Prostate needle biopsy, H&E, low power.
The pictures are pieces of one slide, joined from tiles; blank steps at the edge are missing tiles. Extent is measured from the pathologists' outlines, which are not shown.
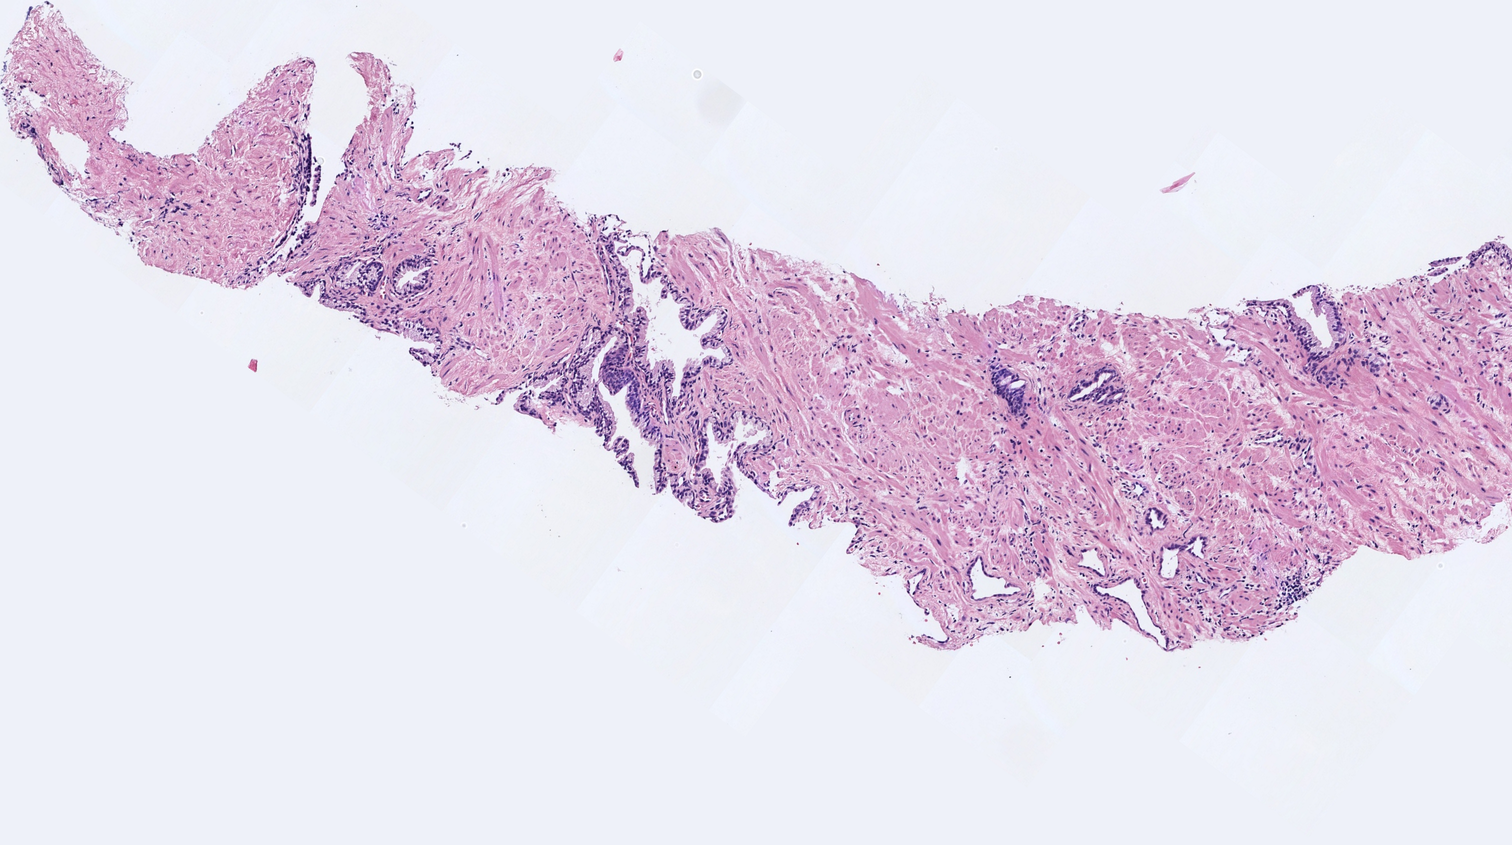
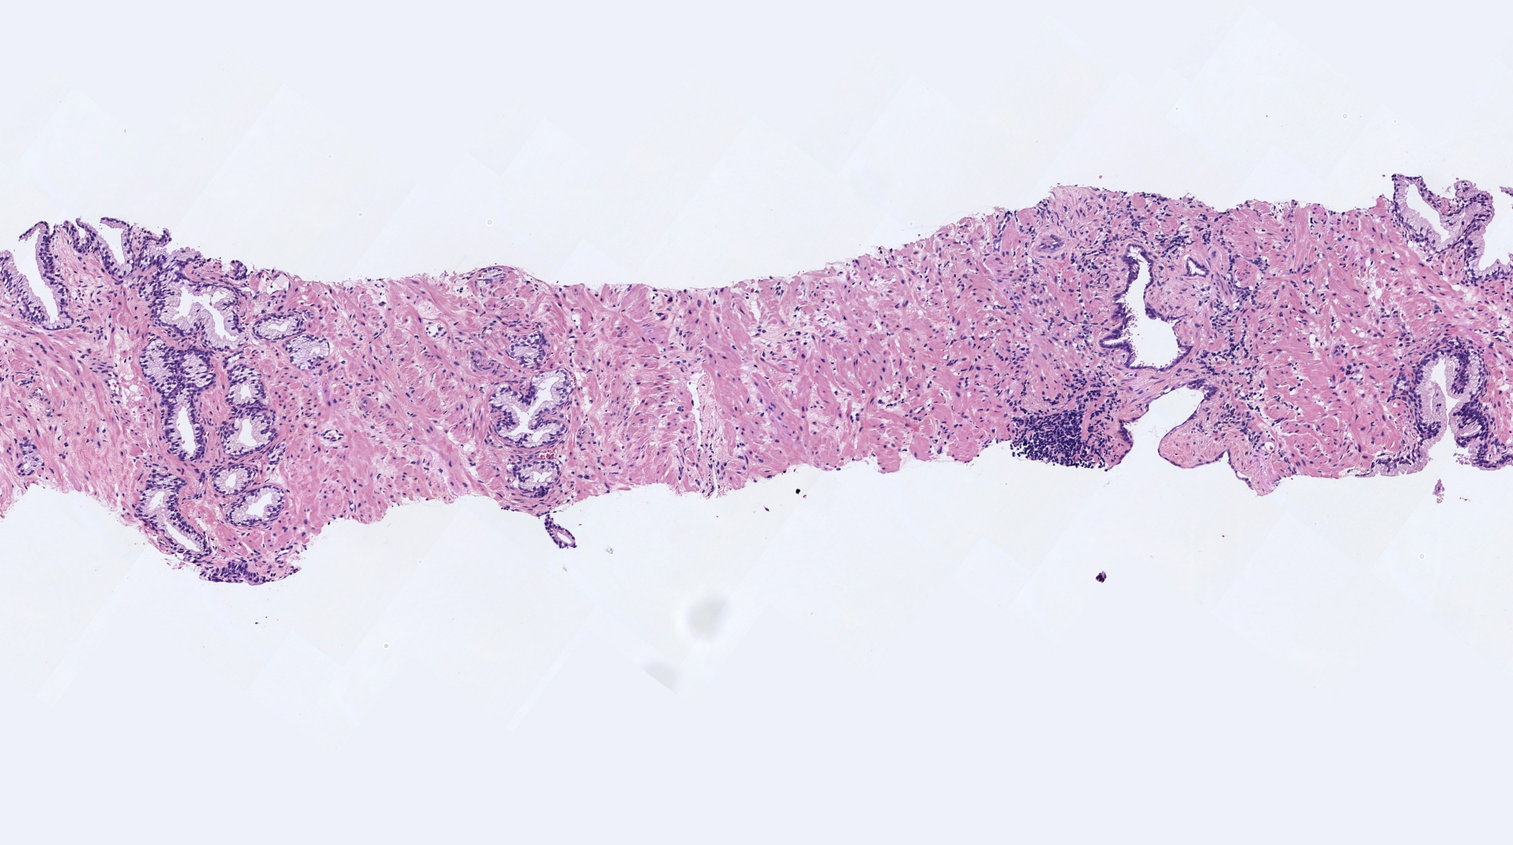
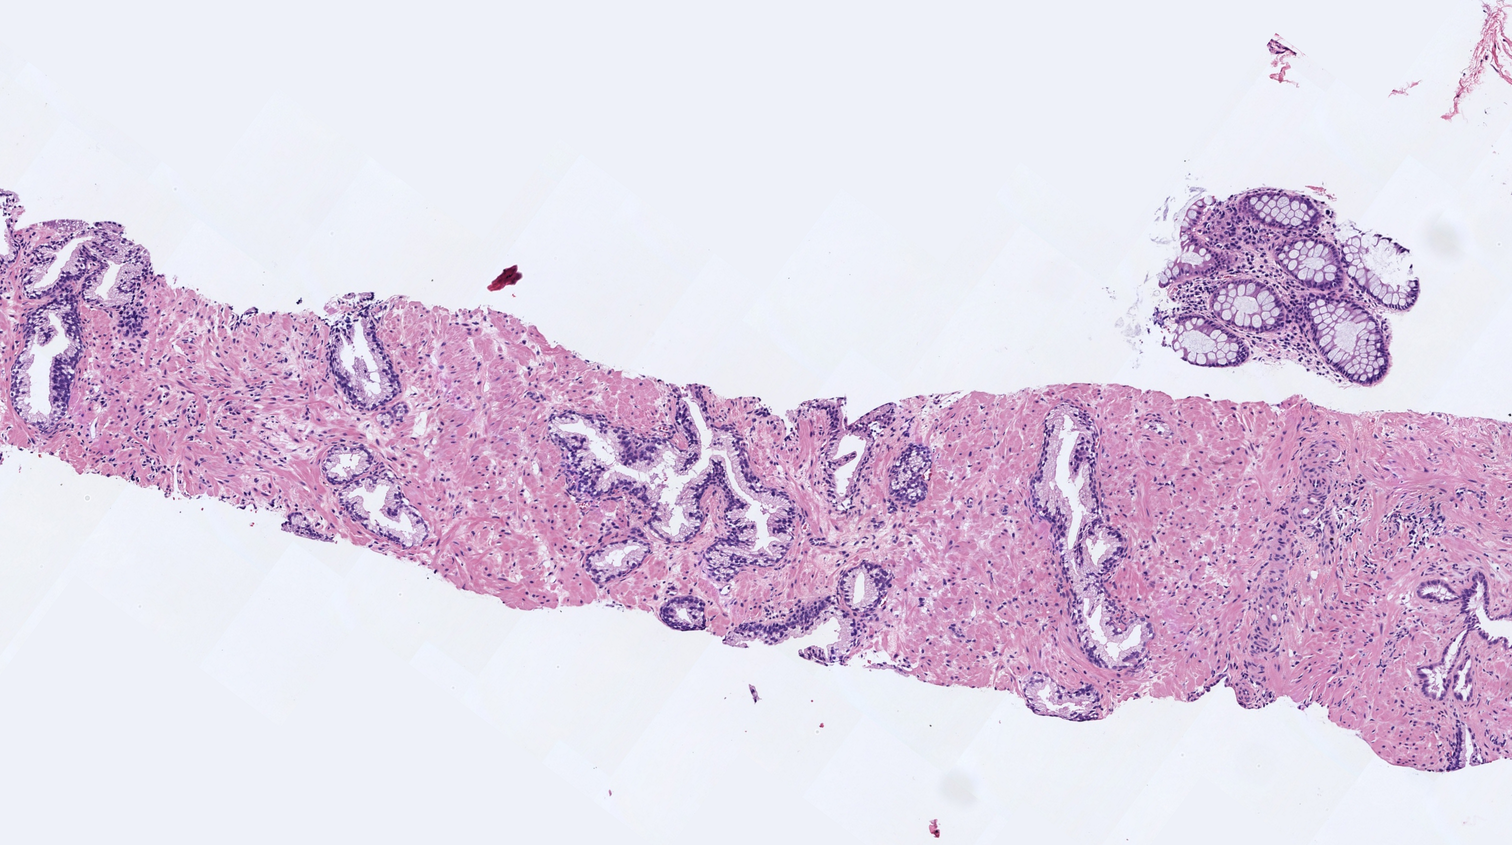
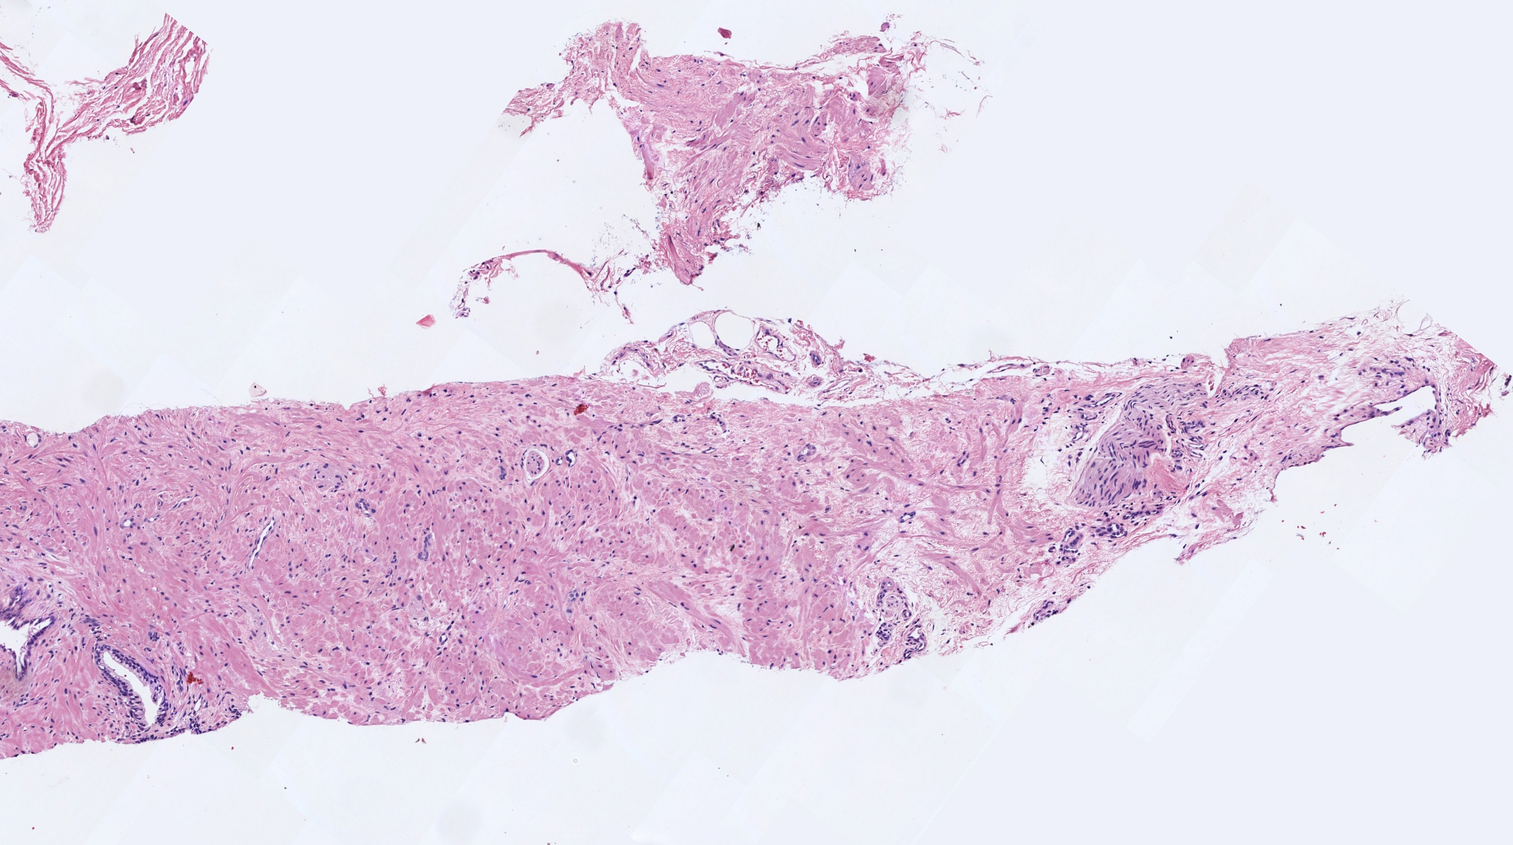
Diagnosis: benign prostatic tissue, negative for malignancy.